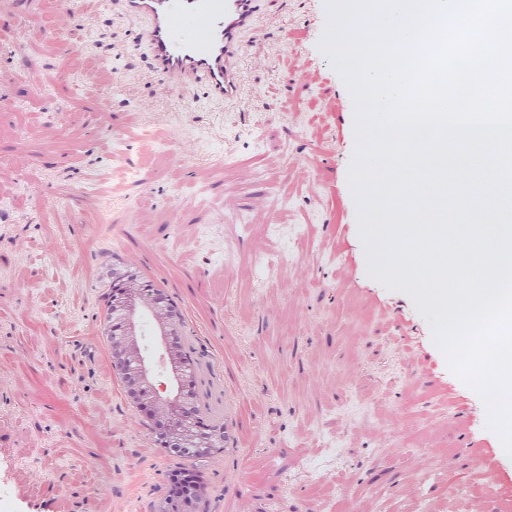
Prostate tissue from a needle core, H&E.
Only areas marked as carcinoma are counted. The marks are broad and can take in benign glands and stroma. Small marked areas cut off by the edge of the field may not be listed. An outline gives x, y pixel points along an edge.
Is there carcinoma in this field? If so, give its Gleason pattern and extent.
Yes: prostatic adenocarcinoma, Gleason patterns 3 and 4.
Pattern 3 in about 5% and pattern 4 in under 5% of the tissue.
Pattern 3:
95,242 90,247 91,281 112,361 130,407 156,433 157,442 174,454 199,458 223,451 232,431 223,422 199,418 195,376 177,332 173,302 132,260 110,245
Pattern 4:
174,461 166,473 167,478 173,483 173,488 159,511 208,511 208,491 203,472 193,462